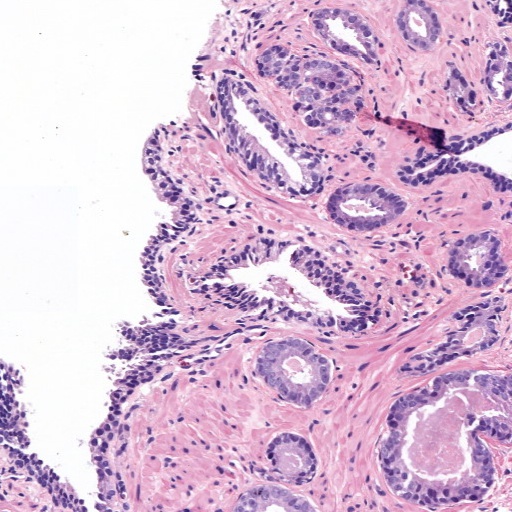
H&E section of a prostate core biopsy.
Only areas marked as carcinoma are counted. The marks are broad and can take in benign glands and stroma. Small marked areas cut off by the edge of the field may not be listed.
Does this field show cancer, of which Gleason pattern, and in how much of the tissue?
Yes: adenocarcinoma, Gleason patterns 3 and 4.
Pattern 3 in about 25% and pattern 4 in under 5% of the tissue.